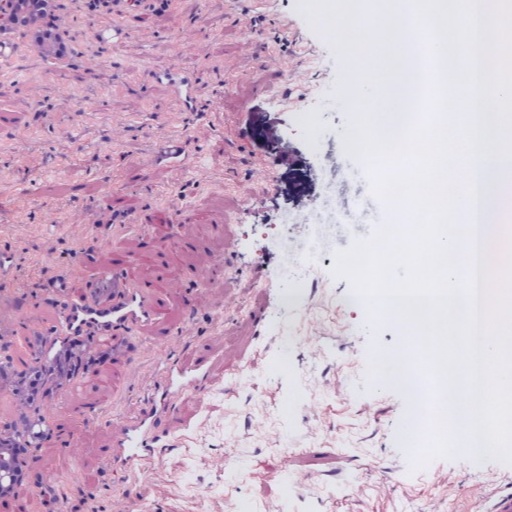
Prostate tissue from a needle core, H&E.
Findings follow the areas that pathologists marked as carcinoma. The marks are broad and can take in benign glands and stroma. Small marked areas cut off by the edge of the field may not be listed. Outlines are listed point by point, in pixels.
Adenocarcinoma of the prostate, Gleason pattern 4 in about 10% of the tissue.
Pattern 4:
115,274 93,272 83,276 85,304 49,301 39,303 58,327 59,333 49,337 48,342 33,359 15,359 0,364 0,402 1,396 6,395 23,410 19,418 23,433 16,439 0,434 0,501 13,495 26,480 36,491 41,511 59,511 60,499 56,484 35,469 22,468 24,457 31,450 48,443 52,437 49,424 41,411 42,402 50,395 64,391 77,380 81,381 103,368 134,368 142,360 142,343 138,337 134,342 122,329 99,327 90,329 70,341 61,338 61,332 74,309 96,308 115,300 122,289 121,282
0,0 0,24 12,31 28,32 43,66 61,56 60,33 48,0